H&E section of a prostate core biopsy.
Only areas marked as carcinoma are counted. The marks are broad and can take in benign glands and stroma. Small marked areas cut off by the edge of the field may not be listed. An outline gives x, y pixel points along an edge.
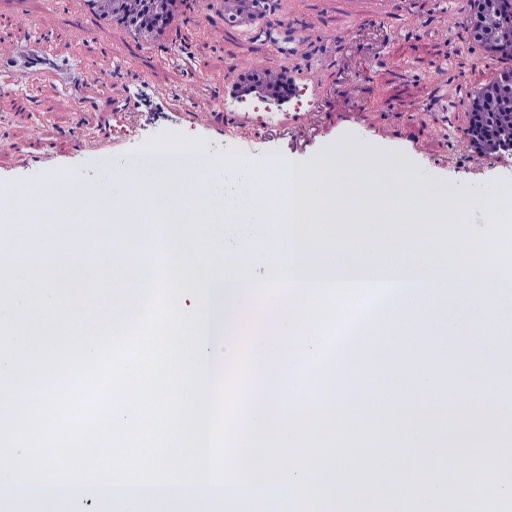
Prostatic adenocarcinoma, Gleason pattern 5 in about 15% of the tissue.
Pattern 5:
78,0 80,14 99,24 109,26 119,23 131,42 138,46 152,45 164,38 180,19 188,3 193,3 204,15 222,26 230,39 231,103 246,96 258,96 267,101 283,100 293,95 298,88 287,74 274,74 248,65 236,47 238,24 267,10 274,0
511,71 484,81 462,103 462,136 469,150 502,167 511,167
511,0 476,12 469,24 469,45 481,59 511,59